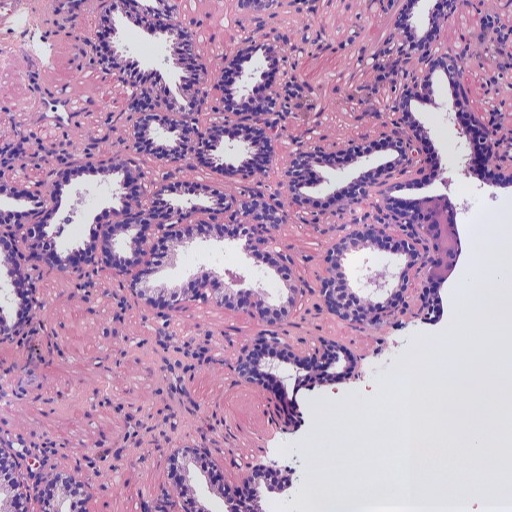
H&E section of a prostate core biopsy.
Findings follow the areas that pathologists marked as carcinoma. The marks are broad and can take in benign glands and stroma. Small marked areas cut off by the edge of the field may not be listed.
Benign prostatic tissue; no carcinoma.